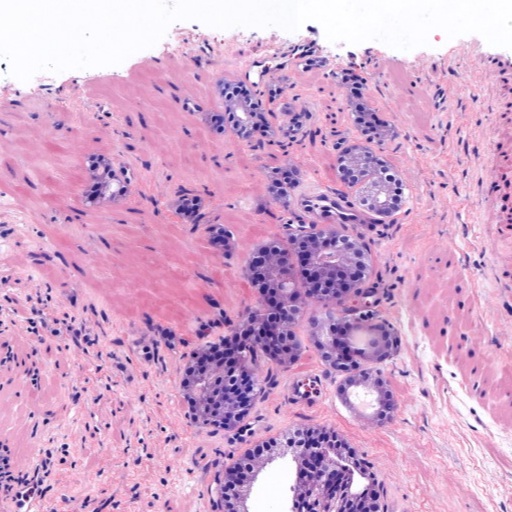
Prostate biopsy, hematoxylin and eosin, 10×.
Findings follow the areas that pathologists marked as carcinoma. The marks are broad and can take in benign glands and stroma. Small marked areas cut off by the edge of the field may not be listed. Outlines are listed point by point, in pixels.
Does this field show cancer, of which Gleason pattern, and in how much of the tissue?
Yes: adenocarcinoma, Gleason patterns 4 and 3.
Pattern 4 in about 15% and pattern 3 in about 5% of the tissue.
Cribriform pattern: absent.
Pattern 4:
355,66 331,64 324,56 307,51 268,74 262,102 283,133 288,150 265,169 277,223 257,250 248,251 243,239 227,225 208,219 206,195 189,193 178,200 166,199 175,221 202,234 264,300 264,308 244,319 235,330 213,342 197,343 183,354 171,383 172,402 181,420 205,428 244,432 258,417 262,370 291,371 302,364 300,332 305,293 294,273 291,254 303,233 282,225 278,215 297,201 322,192 355,189 382,154 403,140 399,129 367,107 368,80
Pattern 3:
380,162 355,192 355,203 362,215 359,227 349,230 338,222 320,225 303,235 296,257 311,299 312,351 338,377 339,395 349,424 387,429 399,418 399,402 385,369 401,350 400,330 381,312 353,305 346,295 351,288 362,284 370,272 365,226 376,218 399,217 413,207 413,192 394,168